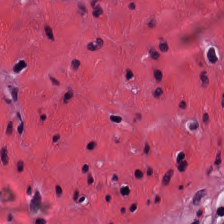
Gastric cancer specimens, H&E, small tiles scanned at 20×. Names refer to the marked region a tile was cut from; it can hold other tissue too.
Tissue class: muscle.
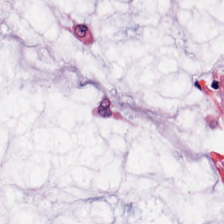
Tissue class: mucus.
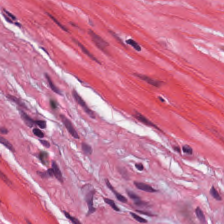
Tissue class: muscle.
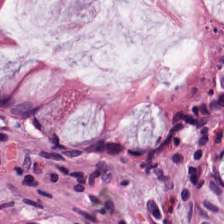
Tissue class: mucus.